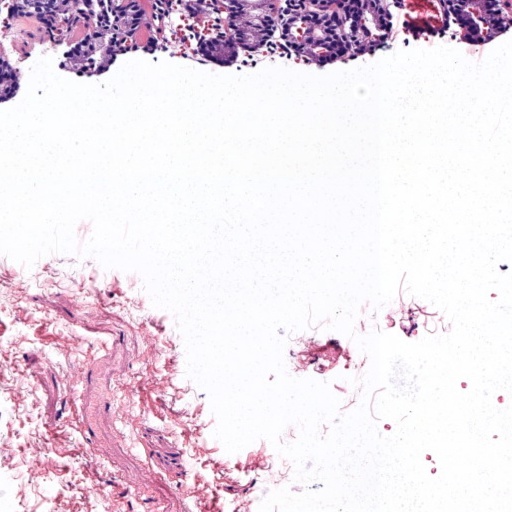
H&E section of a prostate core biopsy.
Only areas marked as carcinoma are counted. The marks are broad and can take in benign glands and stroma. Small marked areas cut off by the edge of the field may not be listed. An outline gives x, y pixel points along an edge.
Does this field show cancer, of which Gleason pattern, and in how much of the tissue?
Yes: adenocarcinoma of the prostate, Gleason pattern 4.
Pattern 4 in about 15% of the tissue.
Pattern 4:
168,0 215,24 195,51 201,61 238,71 267,57 327,67 374,54 398,36 398,21 382,0